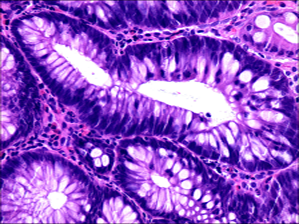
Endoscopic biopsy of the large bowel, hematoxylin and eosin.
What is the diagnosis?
Low-grade dysplasia (intraepithelial neoplasia).